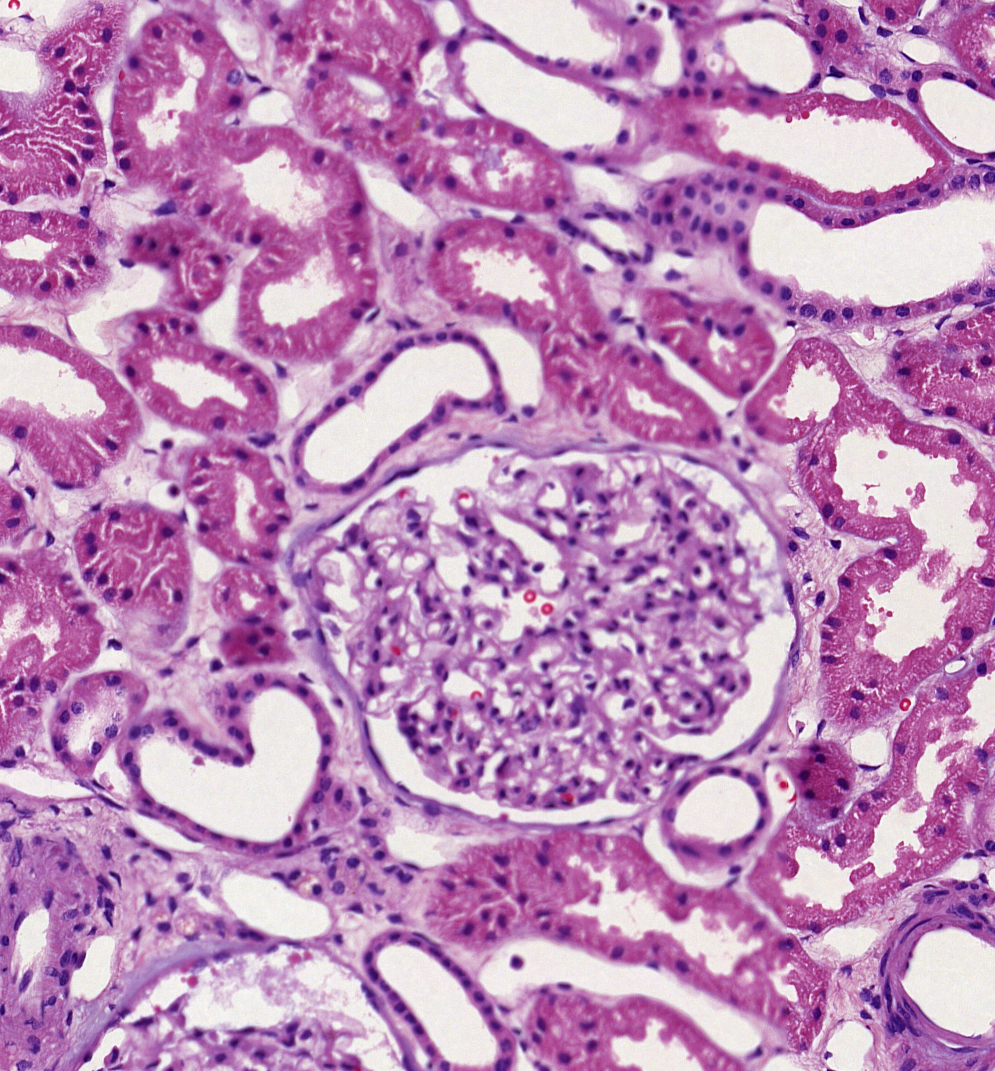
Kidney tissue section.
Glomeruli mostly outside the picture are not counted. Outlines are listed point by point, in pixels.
Non-sclerosed glomerulus: 783,521 682,427 546,430 296,543 358,755 475,825 611,839 735,774 797,656
One non-sclerosed glomerulus.